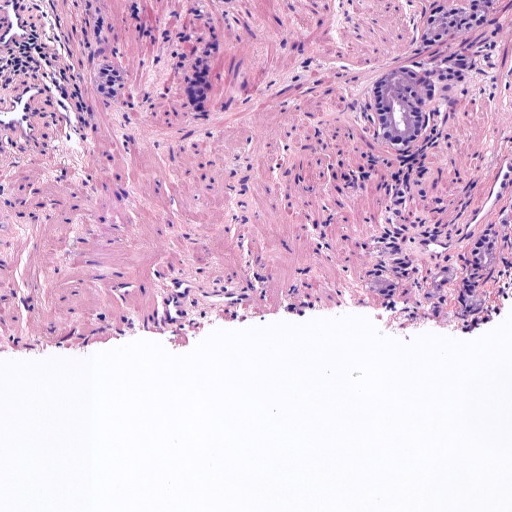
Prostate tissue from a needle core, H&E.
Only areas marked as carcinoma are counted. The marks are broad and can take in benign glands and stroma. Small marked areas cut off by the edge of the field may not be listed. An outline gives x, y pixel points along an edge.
Diagnosis: adenocarcinoma
Gleason pattern 4: under 5% of the tissue
Cribriform pattern: absent.
Pattern 4:
511,0 463,0 460,7 446,4 432,7 415,22 416,41 430,40 466,22 493,18 497,15 511,16
511,207 508,211 494,216 481,228 471,241 467,253 466,267 464,269 463,277 461,278 459,296 460,303 471,303 480,284 481,276 496,259 506,242 510,240